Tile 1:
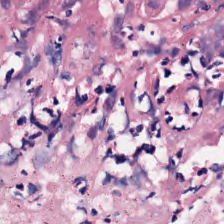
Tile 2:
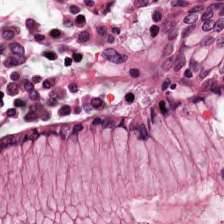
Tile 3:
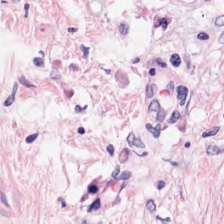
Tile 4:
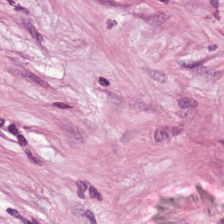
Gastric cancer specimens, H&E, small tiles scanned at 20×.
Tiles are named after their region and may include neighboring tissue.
Tile 1: debris.
Tile 2: normal mucosa.
Tile 3: stroma.
Tile 4: stroma.